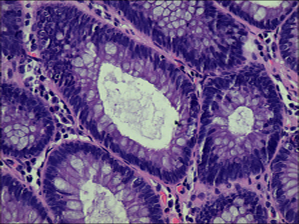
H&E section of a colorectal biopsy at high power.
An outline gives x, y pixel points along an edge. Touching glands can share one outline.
Glands:
0,0 0,54 22,55 23,61 25,52 21,47 23,34 19,29 22,24 20,5 16,0
4,83 0,85 0,150 18,157 37,154 51,134 52,118 30,91
0,175 0,223 51,223 42,205 10,175
41,4 33,30 47,75 94,137 160,178 183,176 197,103 188,78 116,28 63,3
49,156 44,192 55,223 163,223 149,185 99,148 68,143
103,0 198,69 230,68 244,58 239,39 247,32 211,0
266,210 258,203 254,192 233,194 228,197 221,195 206,203 198,214 196,222 265,223
261,64 214,78 205,87 198,139 203,182 248,177 263,170 272,155 281,124 279,104
218,0 234,13 267,29 273,29 295,4 295,0
298,134 279,151 272,177 273,197 293,223 298,223
298,8 284,24 281,31 281,39 280,40 281,45 280,50 282,57 291,68 298,72
Impression: low-grade dysplasia (intraepithelial neoplasia).